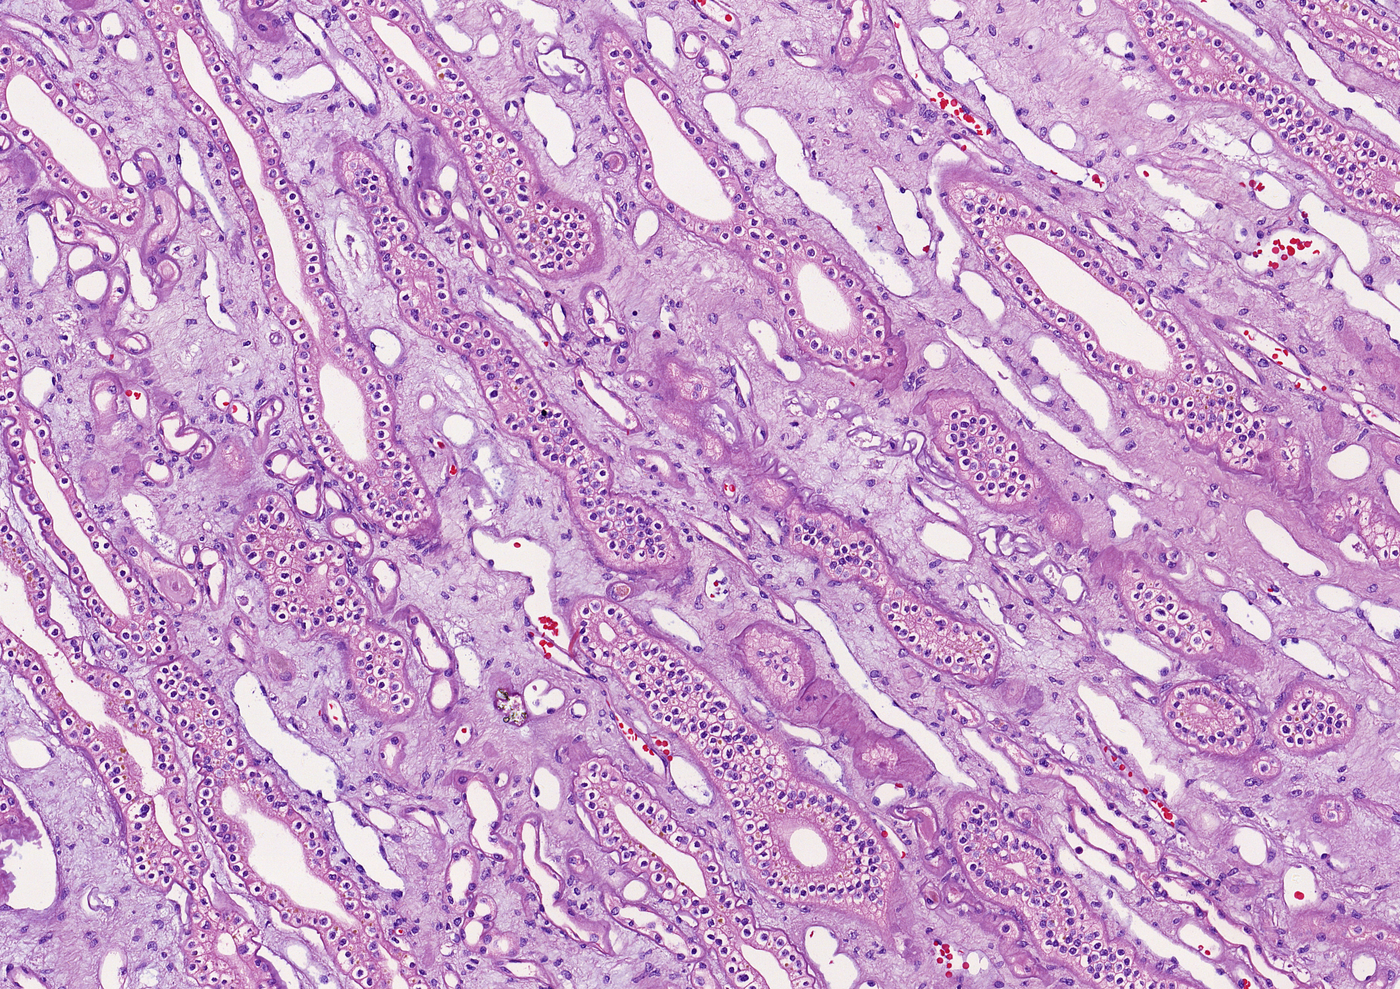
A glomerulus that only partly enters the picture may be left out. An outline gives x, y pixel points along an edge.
Section of human kidney.
This field holds no glomerulus.